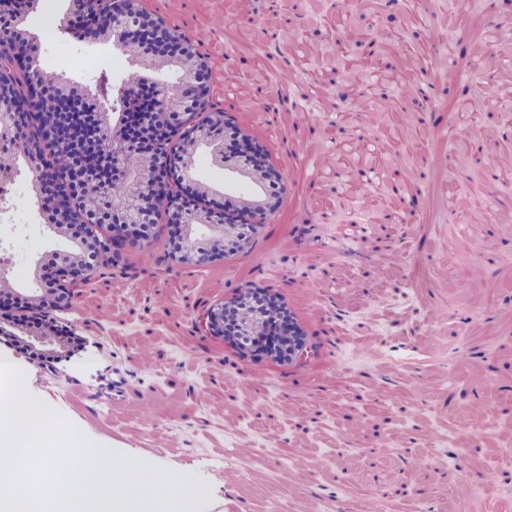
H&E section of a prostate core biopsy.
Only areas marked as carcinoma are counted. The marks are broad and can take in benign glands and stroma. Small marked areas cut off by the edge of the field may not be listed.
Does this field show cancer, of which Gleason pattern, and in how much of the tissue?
No carcinoma. Benign prostate.